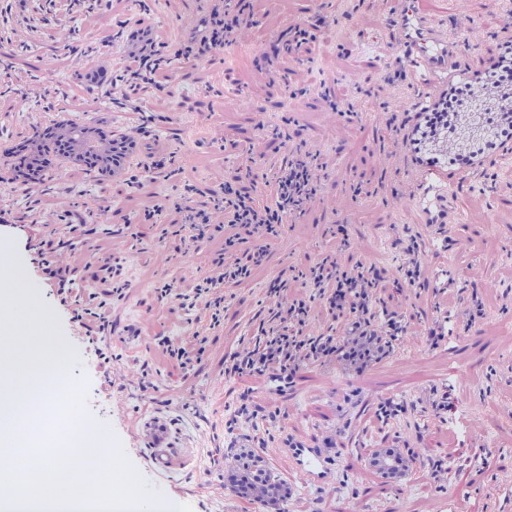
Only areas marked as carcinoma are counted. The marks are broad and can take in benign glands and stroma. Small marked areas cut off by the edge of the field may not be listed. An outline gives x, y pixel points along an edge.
Prostate tissue from a needle core, H&E.
Adenocarcinoma, Gleason pattern 5 in about 25%, pattern 4 in under 5% and pattern 3 in under 5% of the tissue.
Pattern 5:
(167, 167) (160, 176) (164, 183) (178, 179) (205, 201) (175, 203) (172, 210) (179, 214) (158, 233) (158, 248) (172, 241) (172, 259) (193, 255) (190, 265) (225, 240) (210, 259) (213, 274) (196, 279) (175, 302) (181, 312) (206, 316) (196, 331) (152, 342) (140, 322) (125, 319) (120, 326) (122, 340) (141, 348) (131, 390) (157, 407) (143, 424) (142, 438) (154, 464) (169, 472) (194, 467) (201, 459) (213, 424) (197, 400) (176, 403) (162, 389) (151, 349) (163, 350) (184, 375) (204, 365) (212, 339) (223, 331) (246, 283) (266, 260) (273, 267) (265, 298) (244, 322) (221, 375) (228, 383) (248, 377) (257, 381) (240, 388) (223, 419) (228, 440) (222, 480) (224, 492) (238, 502) (263, 511) (286, 511) (293, 487) (271, 452) (276, 434) (297, 430) (329, 449) (345, 439) (368, 397) (361, 379) (384, 364) (403, 337) (423, 335) (426, 355) (434, 355) (448, 338) (465, 338) (480, 321) (491, 318) (479, 287) (482, 279) (474, 276) (455, 286) (455, 295) (432, 325) (431, 272) (416, 232) (407, 233) (392, 274) (379, 256) (362, 255) (350, 244) (345, 225) (334, 231) (335, 249) (322, 252) (304, 243) (294, 256) (276, 261) (282, 210) (255, 199) (238, 180) (221, 179) (205, 189) (194, 170) (182, 164)
Pattern 4:
(151, 24) (130, 31) (107, 60) (68, 68) (66, 82) (70, 86) (93, 91) (94, 116) (91, 119) (62, 116) (49, 126) (42, 121) (28, 121) (17, 139) (0, 149) (1, 161) (6, 165) (2, 169) (4, 179) (13, 185) (23, 180) (30, 180) (34, 186) (43, 185) (51, 180) (52, 168) (63, 163) (89, 169) (95, 177) (111, 179) (126, 176) (134, 169) (141, 137) (127, 136) (118, 128) (122, 116) (104, 113) (103, 87) (117, 65) (144, 60) (152, 53) (158, 38)
Pattern 3:
(281, 433) (281, 441) (283, 443) (284, 449) (292, 460) (294, 466) (295, 465) (300, 471) (303, 472) (308, 479) (314, 480) (314, 482) (323, 482) (324, 480) (330, 479) (329, 475) (334, 472) (333, 470) (336, 466) (336, 460) (334, 457) (329, 456) (325, 451) (321, 449) (323, 446) (322, 445) (321, 447) (314, 443) (308, 444) (307, 441) (301, 439) (300, 440) (298, 438) (299, 437) (296, 437) (295, 434) (291, 431) (284, 431)
(364, 453) (362, 458) (363, 463) (370, 471) (369, 472) (381, 479) (391, 480) (392, 482) (402, 479) (403, 481) (415, 472) (416, 466) (414, 460) (405, 454) (394, 441) (390, 441) (389, 443) (384, 443) (383, 441) (375, 444)